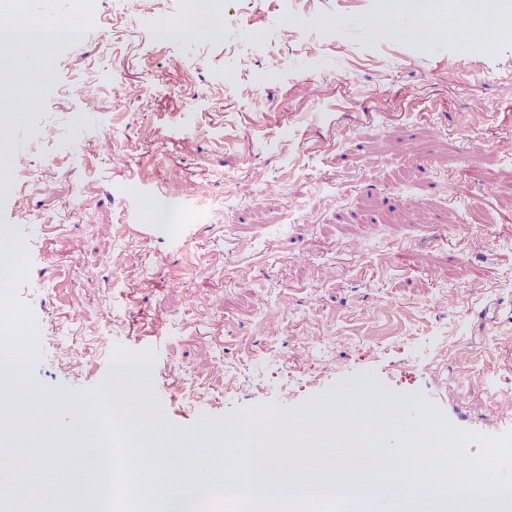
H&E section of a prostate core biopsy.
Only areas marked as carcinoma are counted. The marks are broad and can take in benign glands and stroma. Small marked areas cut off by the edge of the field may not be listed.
Benign prostatic tissue; no carcinoma.